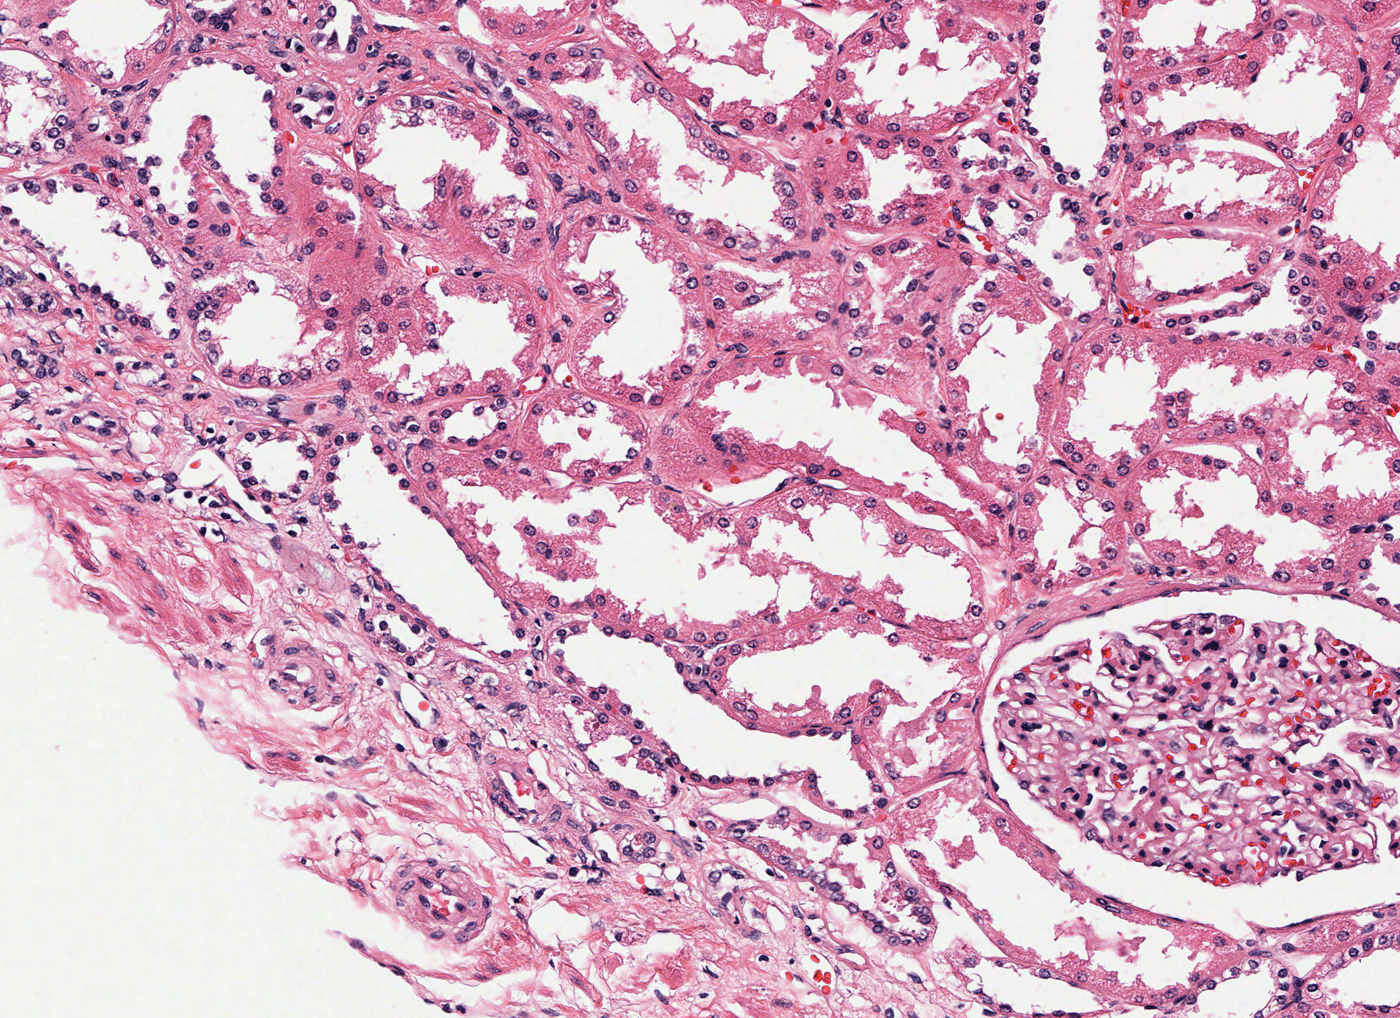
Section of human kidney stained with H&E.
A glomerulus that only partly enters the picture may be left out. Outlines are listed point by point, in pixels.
Non-sclerosed glomerulus: 1007,630 959,724 981,815 1053,880 1231,956 1399,923 1399,603 1279,568 1177,568 1076,589 (cut by the edge)
One non-sclerosed glomerulus.